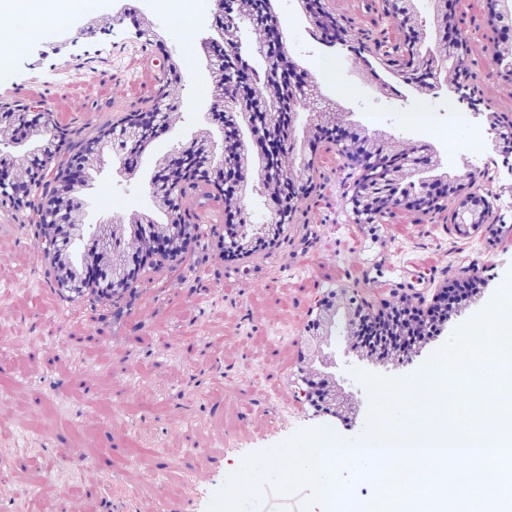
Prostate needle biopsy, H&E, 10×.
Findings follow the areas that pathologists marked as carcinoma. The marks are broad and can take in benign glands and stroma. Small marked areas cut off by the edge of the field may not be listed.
No carcinoma. Benign prostate.